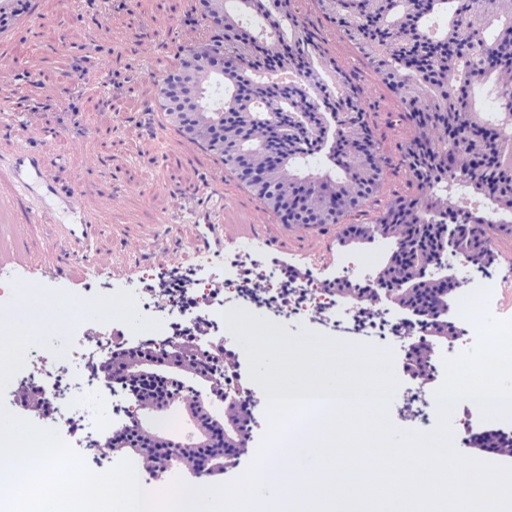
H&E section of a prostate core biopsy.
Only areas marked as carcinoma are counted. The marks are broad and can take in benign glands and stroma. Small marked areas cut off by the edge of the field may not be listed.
Diagnosis: adenocarcinoma of the prostate
Gleason pattern 4: about 45% of the tissue
Cribriform pattern: absent.